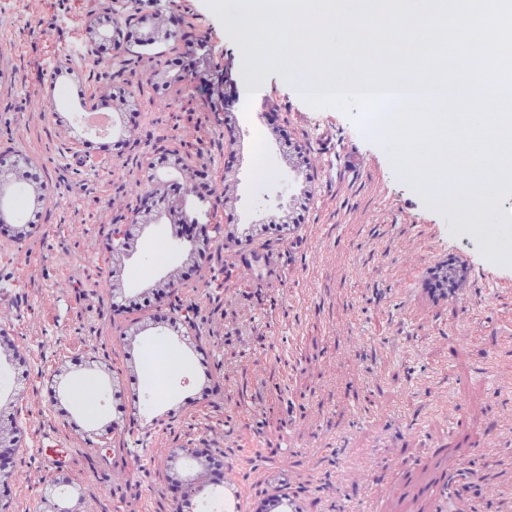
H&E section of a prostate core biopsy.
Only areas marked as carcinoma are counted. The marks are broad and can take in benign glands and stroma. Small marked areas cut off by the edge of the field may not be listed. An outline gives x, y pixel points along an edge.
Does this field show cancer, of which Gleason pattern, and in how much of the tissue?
Yes: adenocarcinoma of the prostate, Gleason pattern 3.
Pattern 3 in about 35% of the tissue.
Pattern 3:
8,142 0,147 0,236 14,246 38,245 51,219 47,167 34,149
83,15 78,35 94,55 88,86 85,87 84,74 74,57 56,54 34,68 33,97 40,116 59,136 85,145 108,159 115,159 131,148 146,156 134,176 135,190 141,200 116,220 105,224 103,240 97,249 98,307 106,315 128,317 131,323 120,333 109,363 95,351 77,348 61,353 51,364 45,389 56,410 56,425 78,450 79,457 74,463 40,472 29,485 15,485 13,470 25,438 32,431 25,402 33,390 37,368 11,334 9,320 0,315 0,366 10,370 10,387 5,395 0,395 0,511 10,511 15,501 23,502 29,511 75,511 88,499 90,486 80,471 80,462 91,448 107,451 122,438 162,428 170,432 171,440 161,471 164,482 176,495 178,511 199,511 199,497 207,489 226,491 230,496 230,511 307,511 296,498 274,487 241,499 236,480 221,464 214,441 196,434 189,425 187,416 205,399 215,395 217,380 204,349 178,313 172,297 195,279 207,260 217,232 233,237 248,248 259,249 302,229 322,199 326,186 323,172 287,122 279,104 272,96 262,93 258,98 258,116 283,165 297,180 297,190 274,206 273,212 256,219 243,217 237,188 239,149 233,119 236,86 223,51 207,43 198,72 200,93 212,107 220,131 221,178 217,188 204,160 154,135 151,130 154,113 149,112 144,119 131,93 122,88 95,93 92,88 92,77 112,57 127,57 136,69 149,69 149,90 155,108 165,93 191,76 189,57 186,54 172,56 177,30 169,5 156,0 132,0 117,12 102,9